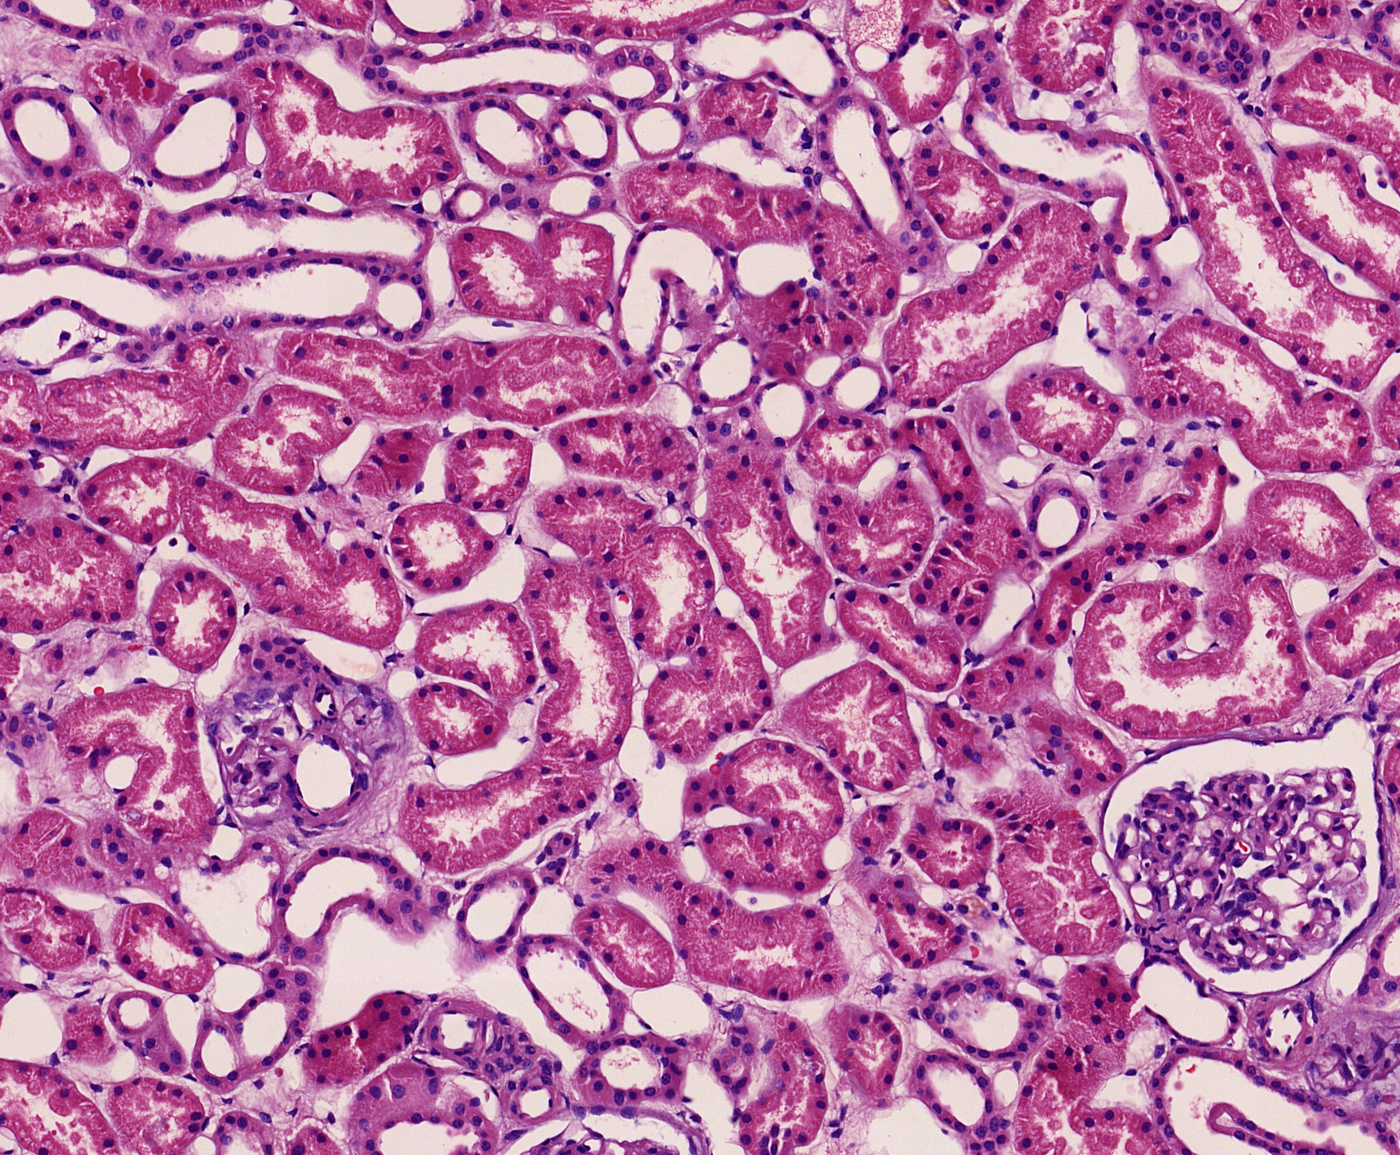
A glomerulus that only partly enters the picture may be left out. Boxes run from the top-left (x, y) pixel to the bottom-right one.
Renal histology.
Non-sclerosed glomerulus: (1101, 709) to (1398, 1009)
One non-sclerosed glomerulus.